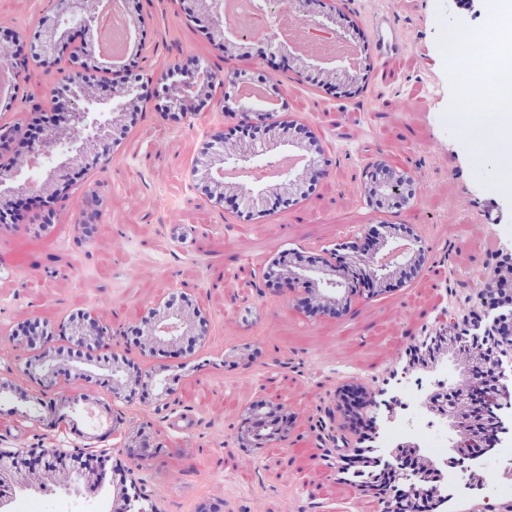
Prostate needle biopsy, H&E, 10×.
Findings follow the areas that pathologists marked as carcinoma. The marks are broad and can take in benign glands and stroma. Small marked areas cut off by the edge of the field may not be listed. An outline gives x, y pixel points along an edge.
Adenocarcinoma, Gleason pattern 3 in about 45% of the tissue.
Pattern 3:
420,181 399,162 366,160 359,187 370,207 368,220 329,246 278,244 259,273 267,304 234,307 223,330 209,327 186,288 163,296 141,315 103,326 75,307 62,309 51,323 19,321 2,338 19,364 0,359 0,379 29,381 0,384 0,396 8,397 0,404 0,426 66,434 88,449 122,432 131,449 157,464 178,460 200,445 217,458 221,489 216,499 188,511 234,511 230,489 247,456 293,449 297,432 288,415 261,396 257,373 263,346 226,341 261,328 282,303 311,321 355,317 365,300 395,300 414,290 441,255 424,248 429,219 397,210 420,192
0,26 0,223 13,232 24,227 26,212 58,203 104,167 153,108 185,125 210,108 214,91 229,128 190,152 188,197 240,227 299,208 331,175 330,156 299,118 286,115 273,72 299,80 290,74 373,65 353,16 335,0 173,0 187,32 215,45 220,57 181,56 164,70 143,65 143,0 67,0 31,36